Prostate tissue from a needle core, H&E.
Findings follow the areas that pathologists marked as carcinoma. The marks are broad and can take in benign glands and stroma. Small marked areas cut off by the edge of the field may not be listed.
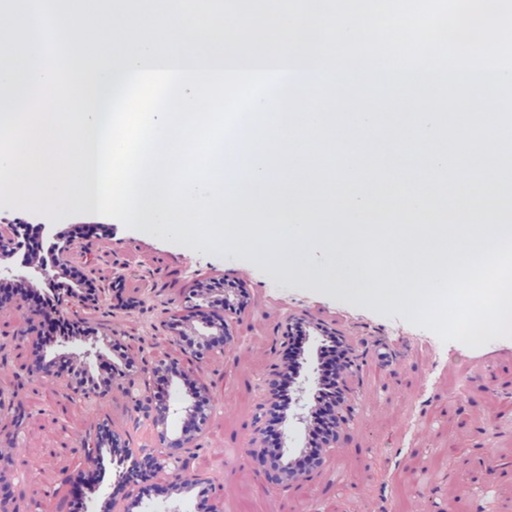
No carcinoma. Benign prostate.